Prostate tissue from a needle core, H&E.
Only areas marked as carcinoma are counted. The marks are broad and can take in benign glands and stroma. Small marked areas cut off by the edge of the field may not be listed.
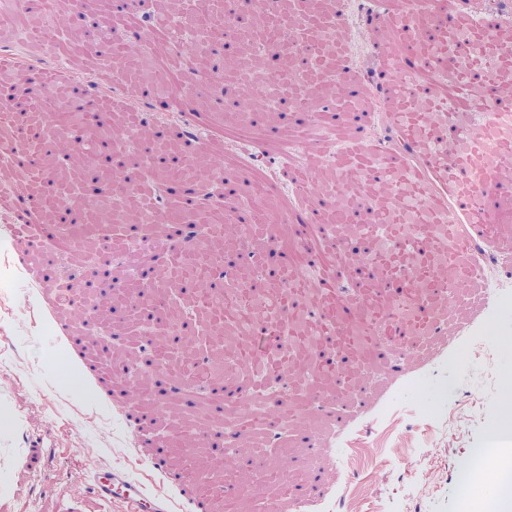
Benign prostatic tissue; no carcinoma.